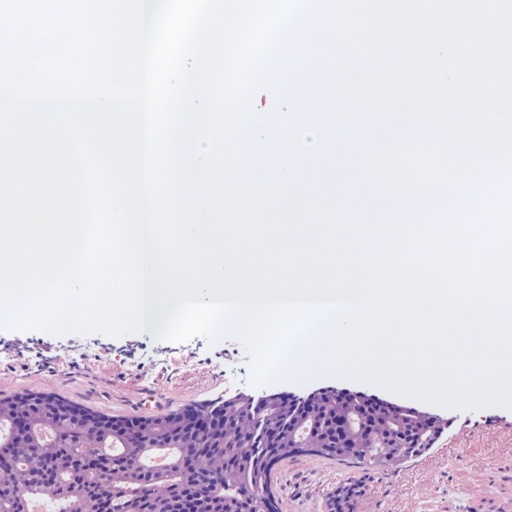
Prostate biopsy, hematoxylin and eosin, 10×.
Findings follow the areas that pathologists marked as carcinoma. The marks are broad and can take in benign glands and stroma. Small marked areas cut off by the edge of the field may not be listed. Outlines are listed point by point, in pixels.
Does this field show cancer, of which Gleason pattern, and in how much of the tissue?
Yes: adenocarcinoma, Gleason pattern 4.
Pattern 4 in about 65% of the tissue.
There is a cribriform component.
Pattern 4:
454,428 429,431 328,383 167,410 90,410 0,392 0,511 291,511 287,472 324,464 335,471 327,511 349,511 383,483 433,464